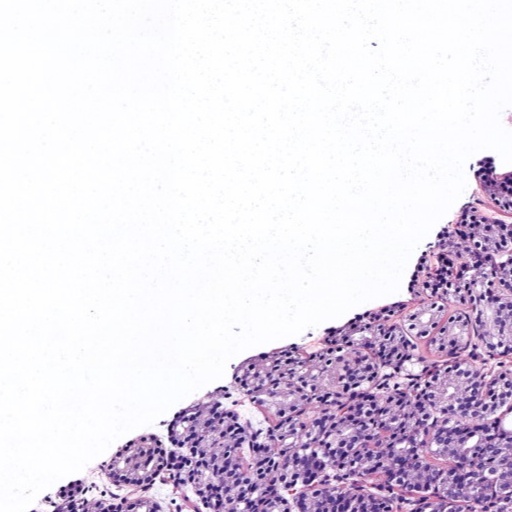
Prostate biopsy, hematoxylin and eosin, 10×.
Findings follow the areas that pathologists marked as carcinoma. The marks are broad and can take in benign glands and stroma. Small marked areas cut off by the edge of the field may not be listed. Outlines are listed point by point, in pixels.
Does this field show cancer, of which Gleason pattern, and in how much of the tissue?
Yes: adenocarcinoma, Gleason pattern 4.
Pattern 4 in nearly all of the tissue.
Cribriform pattern: absent.
Pattern 4:
511,167 379,320 243,367 80,511 511,511